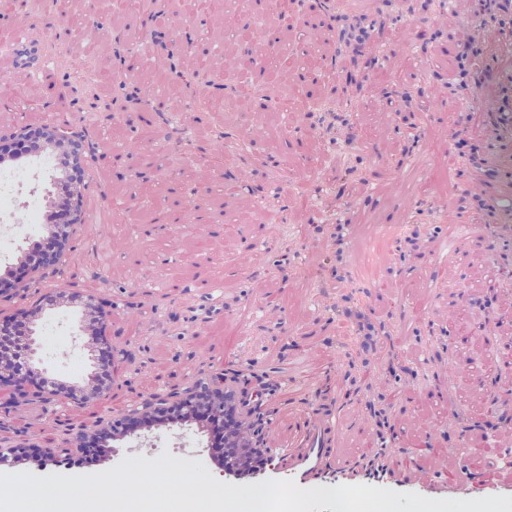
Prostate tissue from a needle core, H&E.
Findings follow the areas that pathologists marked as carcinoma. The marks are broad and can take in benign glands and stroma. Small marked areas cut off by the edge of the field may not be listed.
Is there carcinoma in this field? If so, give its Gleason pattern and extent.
No carcinoma. Benign prostate.